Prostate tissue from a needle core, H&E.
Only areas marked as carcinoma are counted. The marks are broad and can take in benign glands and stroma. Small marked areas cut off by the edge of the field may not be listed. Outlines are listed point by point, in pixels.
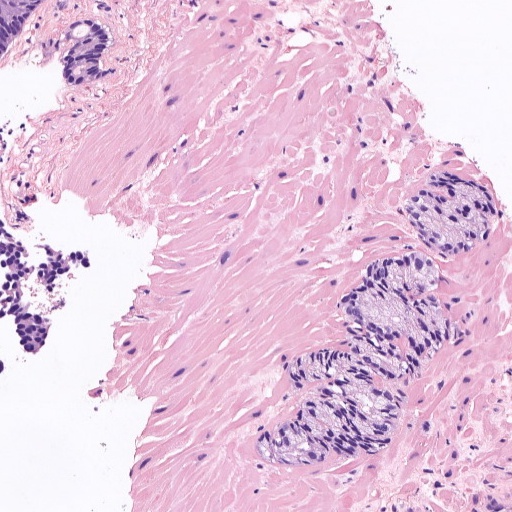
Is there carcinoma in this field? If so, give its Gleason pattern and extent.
Yes: adenocarcinoma of the prostate, Gleason pattern 4.
Pattern 4 in about 15% of the tissue.
Pattern 4:
478,181 461,173 436,172 429,187 417,188 397,206 395,215 414,247 365,261 358,284 336,295 334,313 348,334 346,343 317,345 288,363 284,377 289,385 316,386 295,413 256,433 254,457 262,468 314,467 330,451 354,464 360,453 380,458 393,446 401,430 406,390 435,354 465,335 461,324 441,319 434,296 437,267 482,249 502,222 491,194